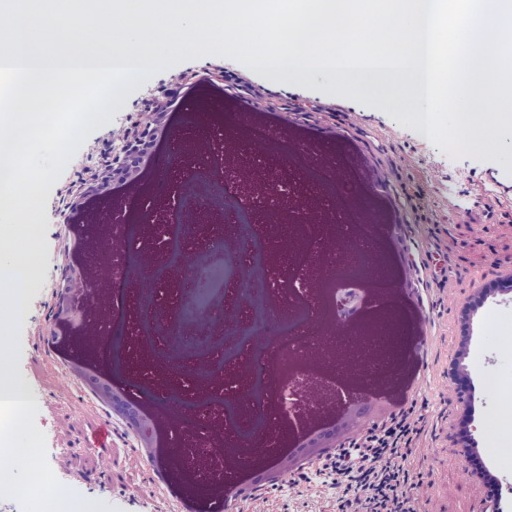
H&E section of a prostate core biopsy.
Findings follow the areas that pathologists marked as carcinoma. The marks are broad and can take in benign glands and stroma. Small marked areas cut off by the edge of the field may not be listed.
No carcinoma. Benign prostate.